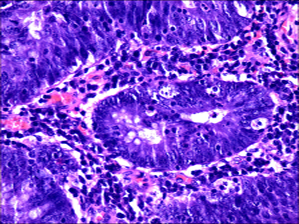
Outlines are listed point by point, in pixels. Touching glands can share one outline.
H&E section of a colorectal biopsy at high power.
Epithelium:
0,107 30,103 76,59 110,58 135,32 148,45 228,41 252,20 254,2 0,0
0,144 0,223 76,223 63,184 82,166 68,151 55,144 37,143 18,149
273,102 263,87 249,81 223,81 211,74 155,80 99,100 92,126 108,151 136,166 185,169 260,140
298,171 244,175 227,193 154,205 142,223 298,223
Diagnosis: high-grade dysplasia (intraepithelial neoplasia).